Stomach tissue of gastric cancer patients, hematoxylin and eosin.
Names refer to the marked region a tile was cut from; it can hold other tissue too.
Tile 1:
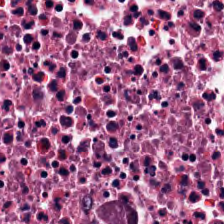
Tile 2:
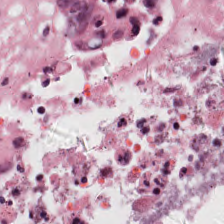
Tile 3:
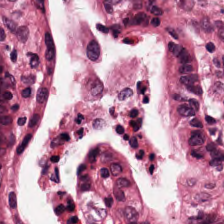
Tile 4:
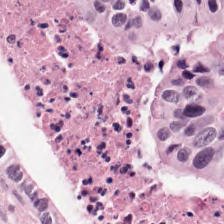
Tile 1: debris.
Tile 2: debris.
Tile 3: tumor epithelium.
Tile 4: debris.